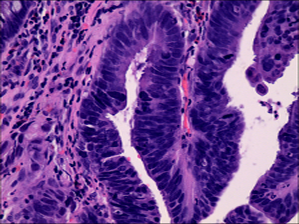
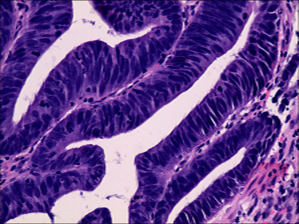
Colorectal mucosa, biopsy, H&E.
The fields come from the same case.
The findings are those of high-grade intraepithelial neoplasia.